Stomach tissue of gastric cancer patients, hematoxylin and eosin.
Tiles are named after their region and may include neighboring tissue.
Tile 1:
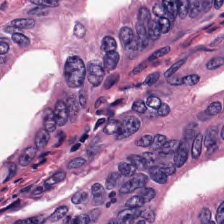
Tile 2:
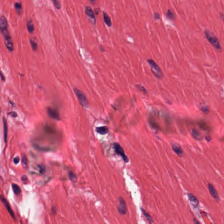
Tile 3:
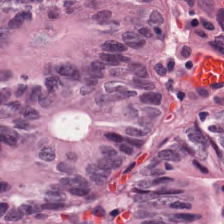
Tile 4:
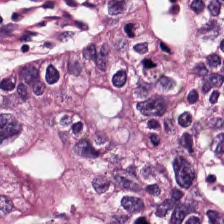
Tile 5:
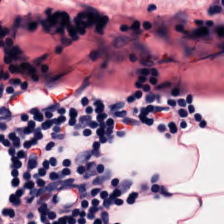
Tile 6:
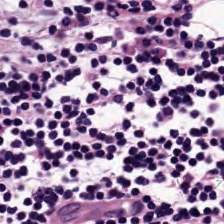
Tile 1: tumor epithelium.
Tile 2: muscle.
Tile 3: tumor epithelium.
Tile 4: tumor epithelium.
Tile 5: lymphocyte aggregate.
Tile 6: lymphocyte aggregate.